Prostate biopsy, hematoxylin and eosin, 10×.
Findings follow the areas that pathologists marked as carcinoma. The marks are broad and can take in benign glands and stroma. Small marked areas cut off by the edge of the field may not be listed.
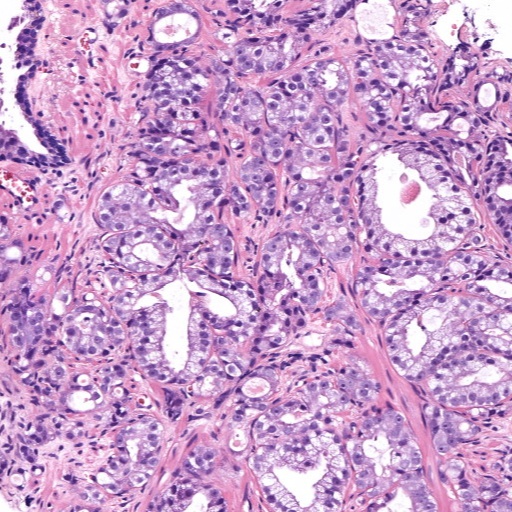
Diagnosis: adenocarcinoma of the prostate
Gleason pattern 4: about 50% of the tissue
Cribriform pattern: absent.